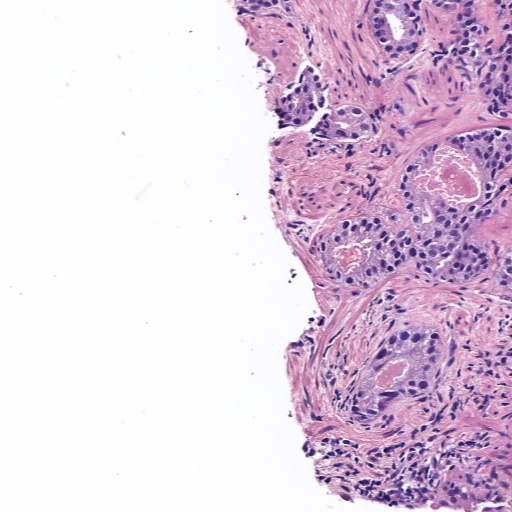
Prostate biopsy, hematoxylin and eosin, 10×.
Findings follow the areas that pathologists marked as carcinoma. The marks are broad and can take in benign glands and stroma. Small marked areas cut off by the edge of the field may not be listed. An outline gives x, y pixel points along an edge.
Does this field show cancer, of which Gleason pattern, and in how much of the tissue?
Yes: prostatic adenocarcinoma, Gleason pattern 4.
Pattern 4 in about 55% of the tissue.
Cribriform pattern: absent.
Pattern 4:
234,0 274,47 272,137 313,214 325,287 360,305 418,268 444,290 487,277 511,292 511,0